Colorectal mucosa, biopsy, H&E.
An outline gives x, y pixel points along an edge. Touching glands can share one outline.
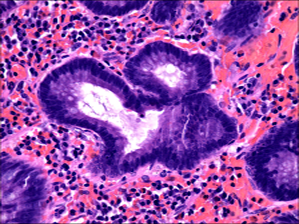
Impression: low-grade dysplasia (intraepithelial neoplasia).
Glands:
1,152 0,223 42,223 43,205 50,194 44,188 42,171
205,55 149,43 126,63 132,89 96,60 75,58 45,77 38,96 54,123 92,129 104,140 91,162 97,175 154,162 187,169 237,136 236,120 203,91 211,81
80,0 84,5 89,8 96,15 102,13 109,15 124,14 129,10 141,8 147,0
154,0 154,5 151,9 154,21 158,25 173,24 180,13 182,0
259,0 231,0 219,16 213,35 242,39 248,36 262,11 262,3
298,121 272,127 245,156 250,176 268,198 298,198
298,211 293,210 280,216 275,216 266,223 298,223